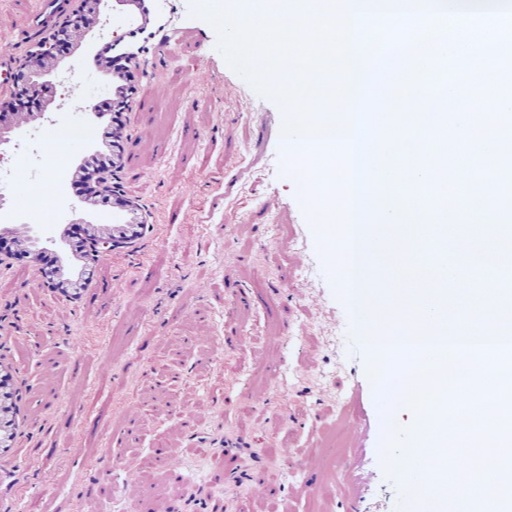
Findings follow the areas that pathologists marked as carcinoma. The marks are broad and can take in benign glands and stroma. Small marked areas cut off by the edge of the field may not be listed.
H&E section of a prostate core biopsy.
No carcinoma. Benign prostate.